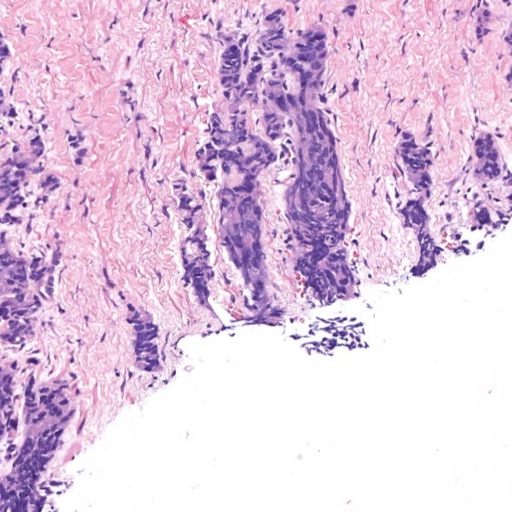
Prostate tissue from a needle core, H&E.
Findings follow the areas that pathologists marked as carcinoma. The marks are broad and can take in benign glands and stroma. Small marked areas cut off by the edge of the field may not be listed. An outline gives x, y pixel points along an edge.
Diagnosis: adenocarcinoma of the prostate
Gleason pattern 5: about 30% of the tissue
Pattern 5:
0,366 0,511 32,511 79,420 81,396 60,374 17,390
38,123 25,125 17,132 11,155 0,162 0,351 12,343 29,341 44,300 60,293 68,262 68,241 61,237 40,260 30,265 3,224 29,203 36,181 32,173 51,155 45,130
128,300 128,305 125,311 125,321 132,329 135,335 135,342 138,347 134,365 136,372 142,376 148,376 152,373 166,371 159,359 157,346 157,322 155,317 153,317 147,309
303,0 281,0 276,9 263,12 257,60 242,84 242,47 228,33 218,32 222,50 218,74 229,127 226,131 222,117 211,112 206,144 192,152 204,182 218,196 216,237 247,288 244,307 251,320 264,327 278,327 285,310 269,280 260,194 263,176 279,157 271,145 287,134 292,123 300,147 282,197 281,217 301,247 294,263 297,277 319,299 345,298 357,291 343,245 352,231 352,208 341,176 337,135 330,115 318,105 329,52 325,23 290,31
401,128 397,144 397,162 416,195 411,199 426,207 432,191 431,168 435,155 433,151 418,145 407,129
482,131 479,132 473,140 472,154 474,164 471,176 472,179 480,185 496,184 504,174 501,175 503,159 494,136 488,132